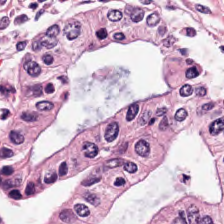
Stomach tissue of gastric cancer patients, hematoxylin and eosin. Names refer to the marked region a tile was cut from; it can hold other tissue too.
Region of tumor epithelium.
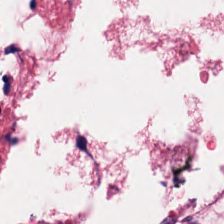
Region of debris.
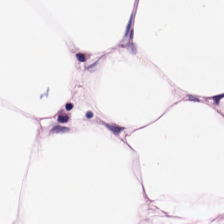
Region of adipose tissue.
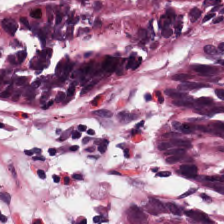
Region of tumor epithelium.